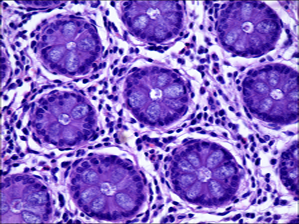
Endoscopic biopsy of the large bowel, hematoxylin and eosin.
This is normal mucosa.